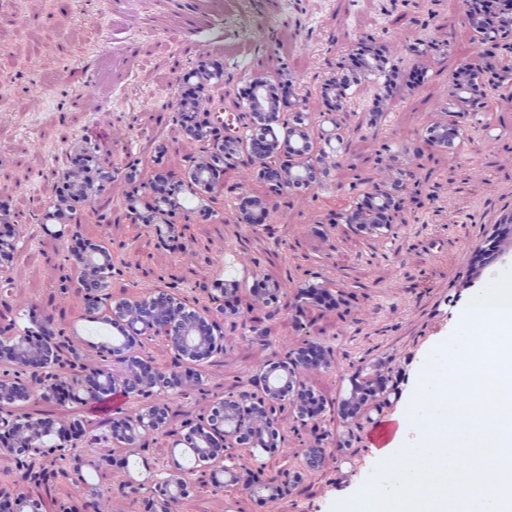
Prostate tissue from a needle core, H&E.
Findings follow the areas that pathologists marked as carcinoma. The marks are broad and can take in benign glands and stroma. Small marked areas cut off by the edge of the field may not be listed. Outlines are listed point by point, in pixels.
Adenocarcinoma of the prostate, Gleason pattern 3 in about 20% and pattern 4 in about 10% of the tissue.
Pattern 3:
328,338 298,336 273,360 179,417 163,435 167,466 148,482 150,499 166,510 194,500 190,511 269,511 301,491 314,475 301,453 302,432 330,407 316,377 336,356
194,303 178,309 166,328 167,340 174,354 183,362 190,364 205,362 214,357 218,352 220,339 219,327 205,309
368,28 352,39 337,67 304,86 280,74 250,73 221,92 229,67 210,51 197,55 181,72 175,88 178,107 194,135 195,152 181,178 172,184 169,204 173,212 187,220 248,232 270,221 278,195 313,187 319,170 312,156 332,159 345,151 347,133 338,116 358,81 375,77 388,63 390,48
Pattern 4:
214,380 163,361 0,380 0,511 71,511 49,500 43,488 51,454 63,440 87,433 94,418 112,408 215,388
14,190 0,190 0,331 9,320 7,292 14,275 26,210 22,194
511,0 449,0 469,17 471,30 421,122 423,139 437,157 456,152 511,105